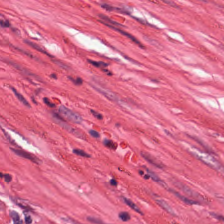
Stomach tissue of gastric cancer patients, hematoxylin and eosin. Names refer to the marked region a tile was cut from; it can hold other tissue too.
Tissue type: muscle.
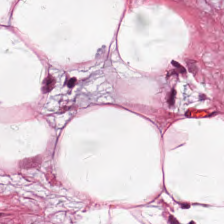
Tissue type: adipose tissue.
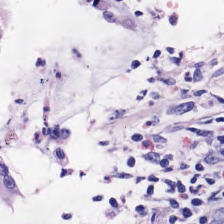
Tissue type: mucus.
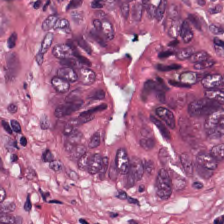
Tissue type: tumor epithelium.
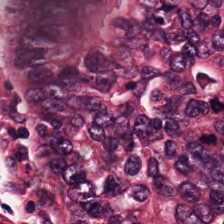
Tissue type: tumor epithelium.
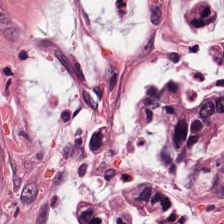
Tissue type: tumor epithelium.
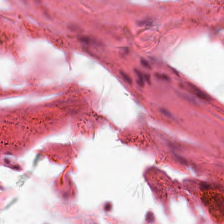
Tissue type: muscle.
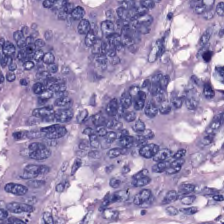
Tissue type: tumor epithelium.